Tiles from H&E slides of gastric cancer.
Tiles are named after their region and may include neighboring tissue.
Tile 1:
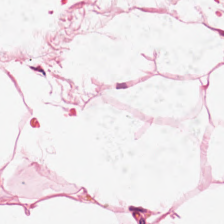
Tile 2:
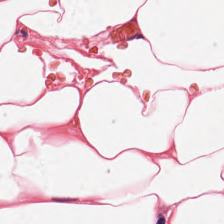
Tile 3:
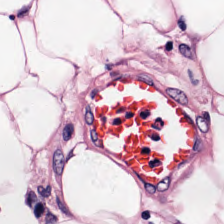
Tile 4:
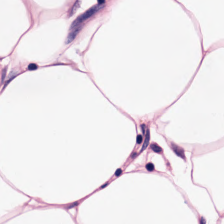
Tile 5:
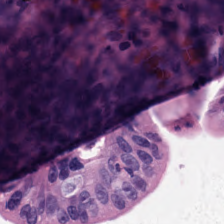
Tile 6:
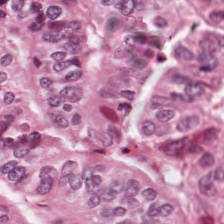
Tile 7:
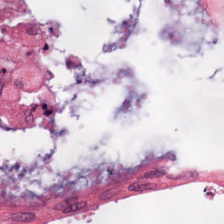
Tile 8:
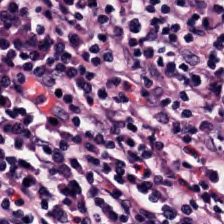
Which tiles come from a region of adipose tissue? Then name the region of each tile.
Tiles 1, 2, 3 and 4.
Tile 1: adipose tissue.
Tile 2: adipose tissue.
Tile 3: adipose tissue.
Tile 4: adipose tissue.
Tile 5: tumor epithelium.
Tile 6: tumor epithelium.
Tile 7: mucin.
Tile 8: lymphocyte aggregate.